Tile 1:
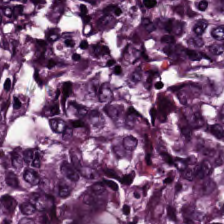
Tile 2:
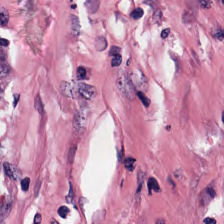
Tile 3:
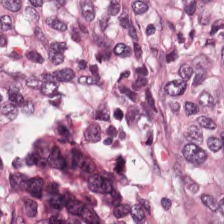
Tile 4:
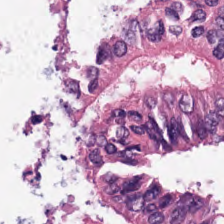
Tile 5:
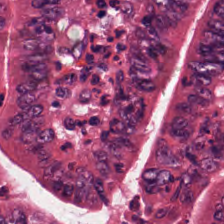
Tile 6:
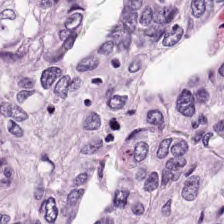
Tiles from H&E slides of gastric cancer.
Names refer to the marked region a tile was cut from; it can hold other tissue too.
Tile 1: tumor epithelium.
Tile 2: stroma.
Tile 3: tumor epithelium.
Tile 4: tumor epithelium.
Tile 5: tumor epithelium.
Tile 6: tumor epithelium.